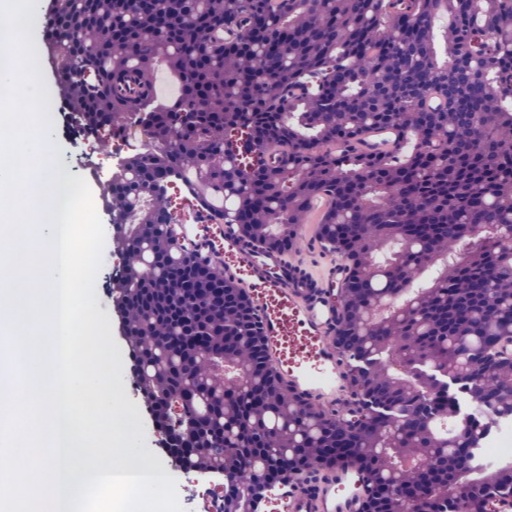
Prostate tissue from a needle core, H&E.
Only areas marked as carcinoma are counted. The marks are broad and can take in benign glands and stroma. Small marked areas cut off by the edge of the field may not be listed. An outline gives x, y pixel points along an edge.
Diagnosis: adenocarcinoma of the prostate
Gleason pattern 4: nearly all of the tissue
There is a cribriform component.
Pattern 4:
54,0 116,318 178,468 228,511 511,511 511,459 482,457 511,421 511,0